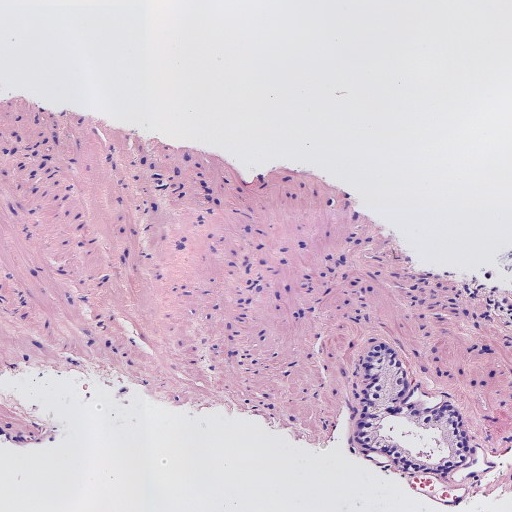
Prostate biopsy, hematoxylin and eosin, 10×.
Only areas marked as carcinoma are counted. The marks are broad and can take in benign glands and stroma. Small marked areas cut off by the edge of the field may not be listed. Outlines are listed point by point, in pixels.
Benign prostatic tissue; no carcinoma.